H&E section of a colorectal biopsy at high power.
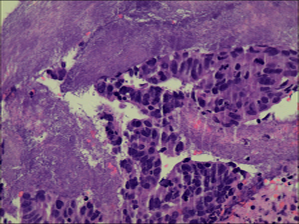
Impression: adenocarcinoma.